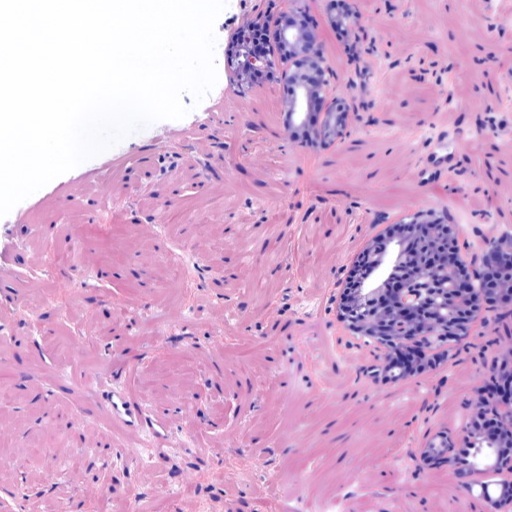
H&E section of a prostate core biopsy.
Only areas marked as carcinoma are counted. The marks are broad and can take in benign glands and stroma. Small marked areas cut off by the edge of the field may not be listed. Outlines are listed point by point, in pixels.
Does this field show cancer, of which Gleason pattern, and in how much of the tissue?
Yes: adenocarcinoma of the prostate, Gleason pattern 4.
Pattern 4 in about 25% of the tissue.
Cribriform pattern: absent.
Pattern 4:
249,5 225,31 229,85 245,98 274,84 283,88 289,144 343,151 373,219 373,238 349,264 337,296 342,345 383,351 372,377 377,395 430,378 472,393 466,418 422,435 419,459 446,466 448,485 465,507 511,511 511,219 493,219 470,233 394,157 383,42 372,12 356,0